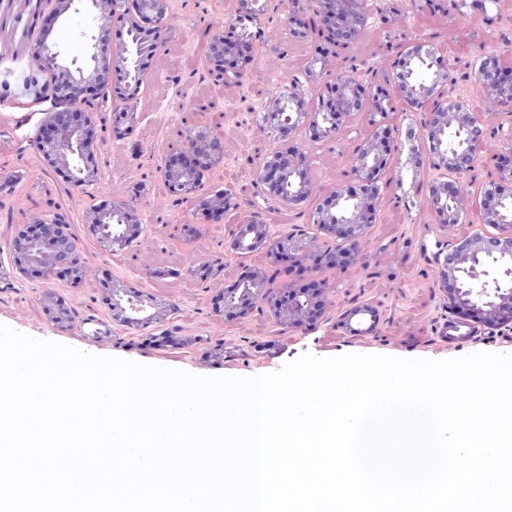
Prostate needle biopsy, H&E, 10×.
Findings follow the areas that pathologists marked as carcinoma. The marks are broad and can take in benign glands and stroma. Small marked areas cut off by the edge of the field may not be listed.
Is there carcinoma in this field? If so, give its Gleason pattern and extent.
Yes: adenocarcinoma of the prostate, Gleason pattern 3.
Pattern 3 in nearly all of the tissue.